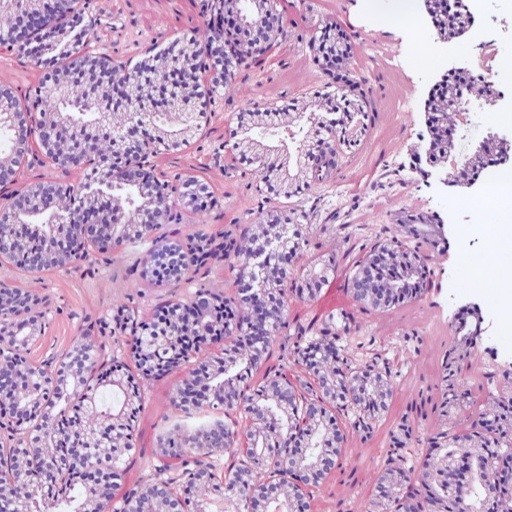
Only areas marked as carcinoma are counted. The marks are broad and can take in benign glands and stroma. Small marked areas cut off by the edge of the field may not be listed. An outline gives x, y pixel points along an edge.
Prostate needle biopsy, H&E, 10×.
Diagnosis: prostatic adenocarcinoma
Gleason pattern 4: about 5% of the tissue
No cribriform glands.
Pattern 4:
511,372 485,375 420,411 367,466 345,511 511,511